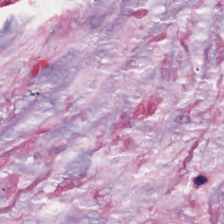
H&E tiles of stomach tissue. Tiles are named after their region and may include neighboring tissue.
Tissue type: mucus.
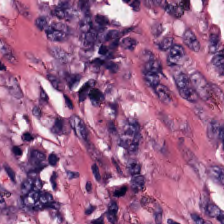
Tissue type: tumor epithelium.
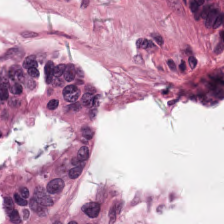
Tissue type: tumor epithelium.
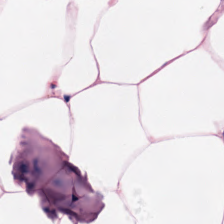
Tissue type: adipose tissue.
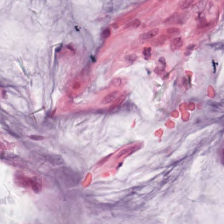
Tissue type: mucus.
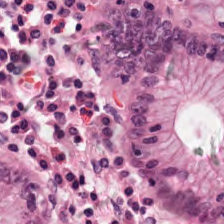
Tissue type: normal mucosa.
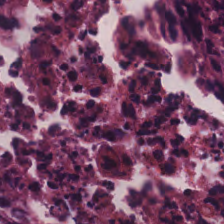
Tissue type: debris.
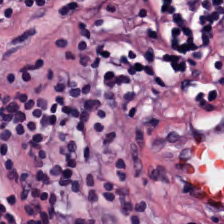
Tissue type: lymphocyte aggregate.